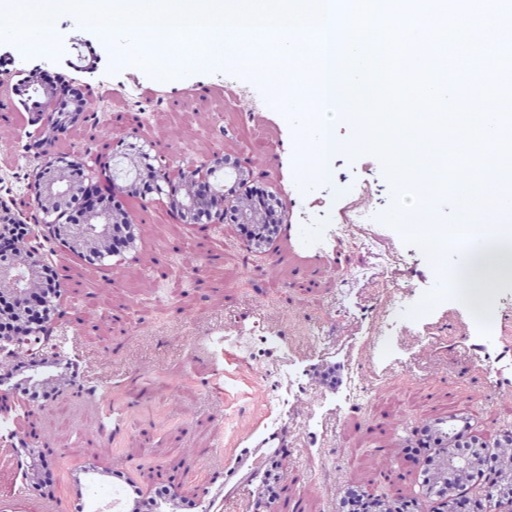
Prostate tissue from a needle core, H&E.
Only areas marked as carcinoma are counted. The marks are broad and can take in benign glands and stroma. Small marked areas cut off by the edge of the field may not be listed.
Prostatic adenocarcinoma, Gleason pattern 3 in about 35% of the tissue.